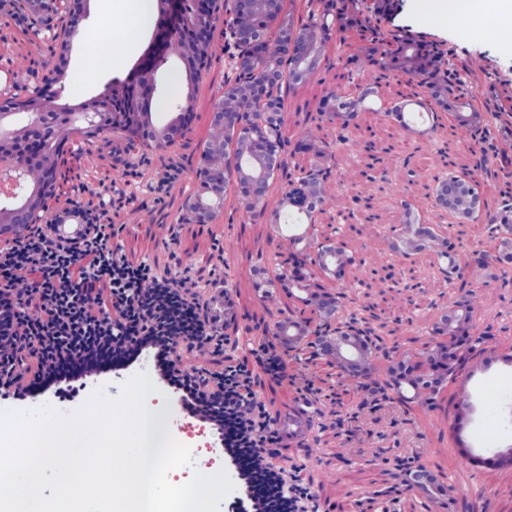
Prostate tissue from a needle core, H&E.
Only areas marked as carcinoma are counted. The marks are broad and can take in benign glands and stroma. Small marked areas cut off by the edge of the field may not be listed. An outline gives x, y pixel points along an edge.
Adenocarcinoma, Gleason pattern 4 in nearly all of the tissue.
No cribriform glands.
Pattern 4:
0,0 14,355 241,390 339,511 511,511 511,441 470,440 474,379 511,370 505,72 408,0 153,0 125,72 69,99 93,0